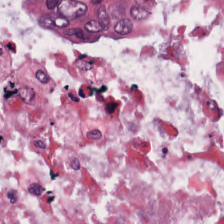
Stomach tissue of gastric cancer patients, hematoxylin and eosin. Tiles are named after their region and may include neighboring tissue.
Tissue class: debris.
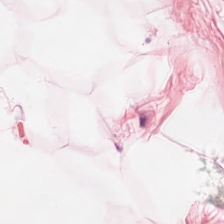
Tissue class: adipose tissue.
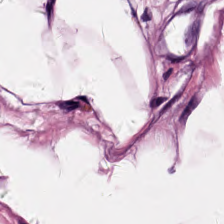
Tissue class: adipose tissue.
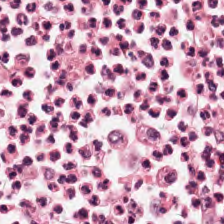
Tissue class: lymphocyte aggregate.